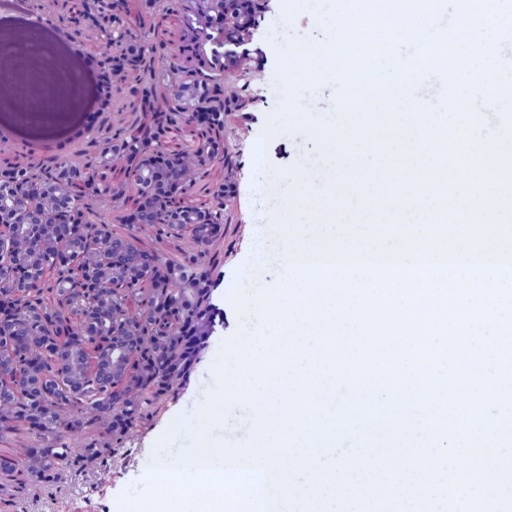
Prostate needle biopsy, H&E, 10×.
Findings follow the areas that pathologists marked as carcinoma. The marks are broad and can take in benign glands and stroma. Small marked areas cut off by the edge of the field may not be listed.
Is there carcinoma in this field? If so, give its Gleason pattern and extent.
Yes: prostatic adenocarcinoma, Gleason pattern 4.
Pattern 4 in about 40% of the tissue.